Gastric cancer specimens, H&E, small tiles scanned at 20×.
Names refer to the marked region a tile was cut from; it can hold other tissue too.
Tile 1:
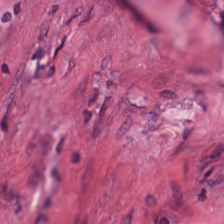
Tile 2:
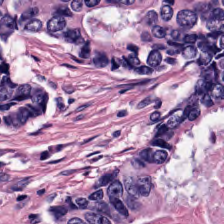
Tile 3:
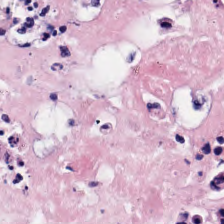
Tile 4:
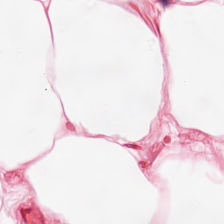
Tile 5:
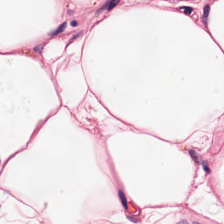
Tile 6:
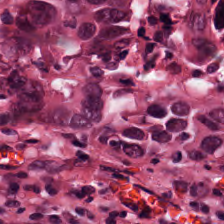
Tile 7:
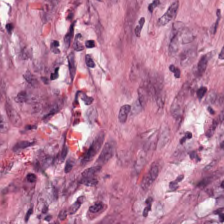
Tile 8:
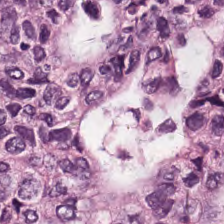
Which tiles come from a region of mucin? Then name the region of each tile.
None of them.
Tile 1: stroma.
Tile 2: tumor epithelium.
Tile 3: debris.
Tile 4: adipose tissue.
Tile 5: adipose tissue.
Tile 6: tumor epithelium.
Tile 7: stroma.
Tile 8: tumor epithelium.